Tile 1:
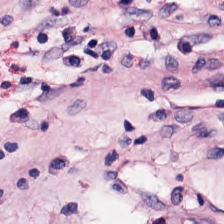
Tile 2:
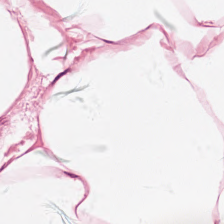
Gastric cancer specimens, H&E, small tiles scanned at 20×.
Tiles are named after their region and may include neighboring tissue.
Tile 1: stroma.
Tile 2: adipose tissue.